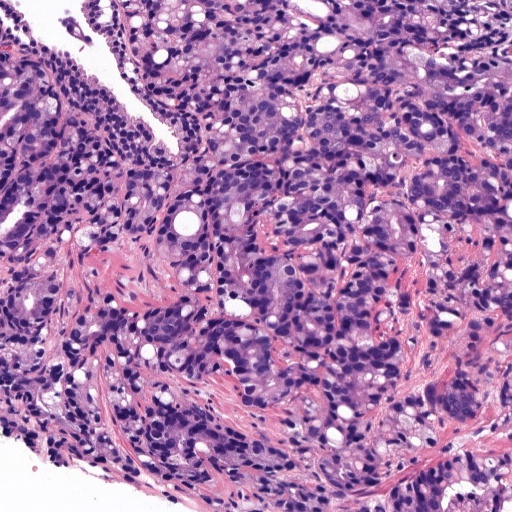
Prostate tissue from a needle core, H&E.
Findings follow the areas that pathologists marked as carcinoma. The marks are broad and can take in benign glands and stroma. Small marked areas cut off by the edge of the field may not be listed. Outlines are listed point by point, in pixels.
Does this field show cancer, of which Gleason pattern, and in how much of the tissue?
Yes: adenocarcinoma of the prostate, Gleason pattern 4.
Pattern 4 in about 25% of the tissue.
No cribriform glands.
Pattern 4:
27,58 0,57 0,193 19,158 38,162 57,149 61,137 54,90 40,66
251,102 232,120 249,157 214,171 197,190 183,191 156,224 156,248 179,260 172,269 175,283 215,291 222,315 172,341 165,364 190,383 219,376 256,414 275,410 312,383 326,398 325,413 329,406 367,421 365,414 398,394 400,366 390,359 403,342 378,338 372,329 400,258 382,253 358,231 366,186 392,185 395,175 387,167 405,162 407,154 453,153 457,133 429,109 349,117 333,104 301,114 293,106